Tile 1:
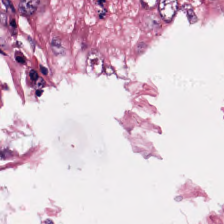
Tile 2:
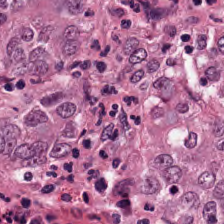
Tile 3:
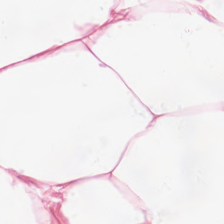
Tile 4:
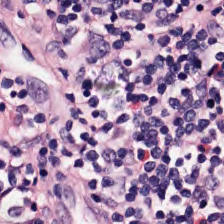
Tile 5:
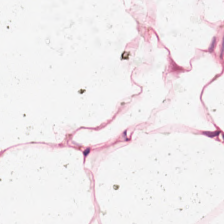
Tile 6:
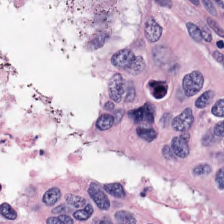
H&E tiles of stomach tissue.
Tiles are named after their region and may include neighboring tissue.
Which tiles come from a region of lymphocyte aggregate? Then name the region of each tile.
Tile 4.
Tile 1: mucin.
Tile 2: tumor epithelium.
Tile 3: adipose tissue.
Tile 4: lymphocyte aggregate.
Tile 5: adipose tissue.
Tile 6: tumor epithelium.